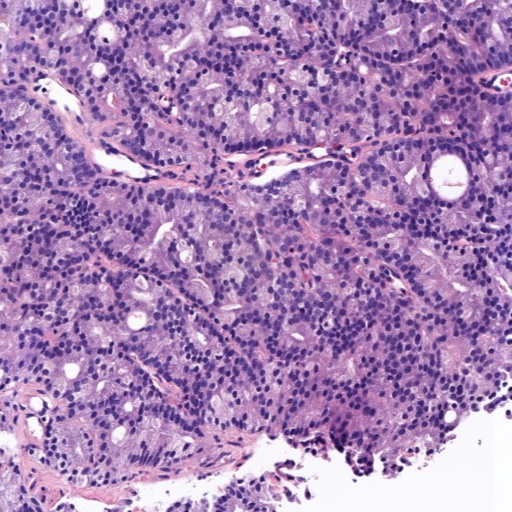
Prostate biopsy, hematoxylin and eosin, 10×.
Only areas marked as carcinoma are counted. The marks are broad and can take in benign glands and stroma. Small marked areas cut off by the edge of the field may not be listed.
Diagnosis: adenocarcinoma of the prostate
Gleason pattern 4: nearly all of the tissue
There is a cribriform component.